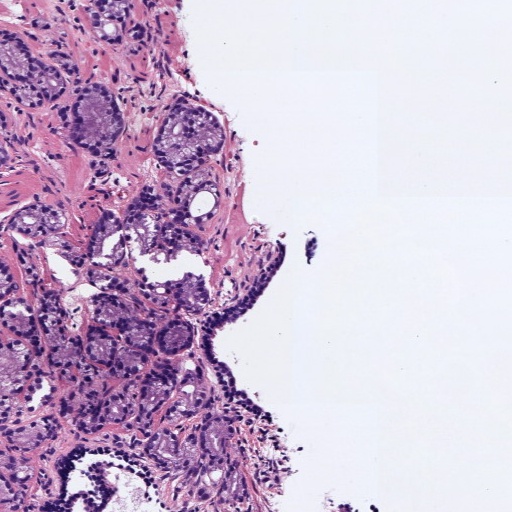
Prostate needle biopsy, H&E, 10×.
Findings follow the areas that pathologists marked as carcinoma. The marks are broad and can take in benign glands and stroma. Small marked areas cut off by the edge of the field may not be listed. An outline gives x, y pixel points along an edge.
Diagnosis: adenocarcinoma of the prostate
Gleason pattern 4: about 10% of the tissue
Pattern 4:
24,296 0,311 0,511 30,511 26,484 59,449 64,435 44,348 41,304